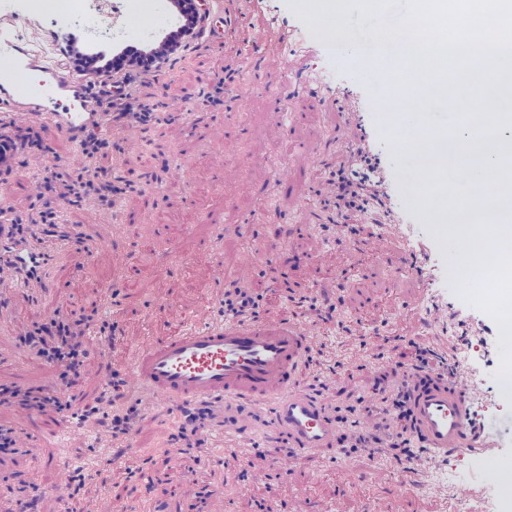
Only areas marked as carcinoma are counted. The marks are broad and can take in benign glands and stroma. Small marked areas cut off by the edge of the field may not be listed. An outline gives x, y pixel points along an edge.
H&E section of a prostate core biopsy.
No carcinoma. Benign prostate.